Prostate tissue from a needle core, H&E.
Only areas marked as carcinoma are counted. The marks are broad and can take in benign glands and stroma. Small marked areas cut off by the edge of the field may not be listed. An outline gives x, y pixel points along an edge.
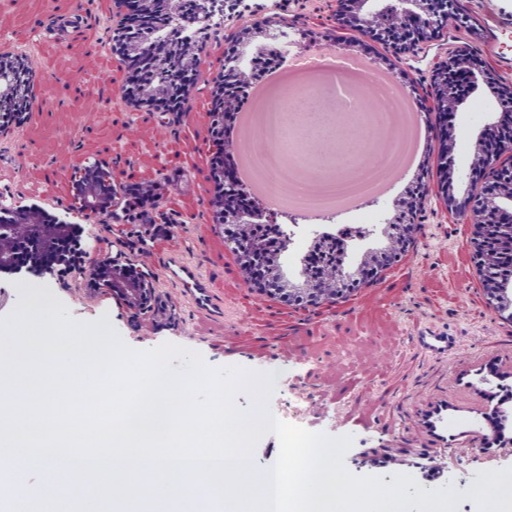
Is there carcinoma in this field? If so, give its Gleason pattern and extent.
Yes: prostatic adenocarcinoma, Gleason pattern 3.
Pattern 3 in under 5% of the tissue.
Pattern 3:
(0, 46) (0, 149) (8, 142) (23, 148) (25, 142) (16, 129) (24, 123) (36, 102) (38, 68) (26, 52)
(43, 160) (42, 164) (58, 176) (69, 190) (72, 201) (87, 215) (95, 219) (110, 219) (118, 210) (121, 194) (99, 160) (83, 159) (74, 168) (58, 167) (46, 159)